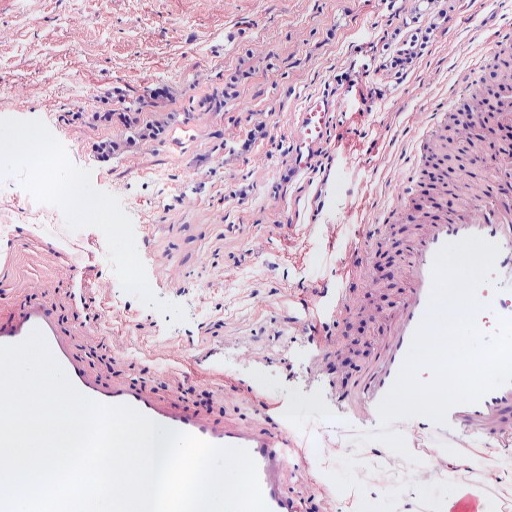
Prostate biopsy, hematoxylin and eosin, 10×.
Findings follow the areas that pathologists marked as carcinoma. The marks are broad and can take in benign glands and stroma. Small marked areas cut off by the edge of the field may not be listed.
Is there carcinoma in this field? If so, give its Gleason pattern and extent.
Yes: adenocarcinoma, Gleason pattern 5.
Pattern 5 in about 30% of the tissue.